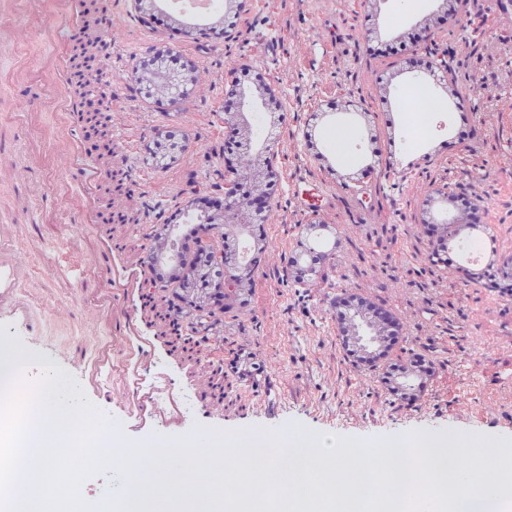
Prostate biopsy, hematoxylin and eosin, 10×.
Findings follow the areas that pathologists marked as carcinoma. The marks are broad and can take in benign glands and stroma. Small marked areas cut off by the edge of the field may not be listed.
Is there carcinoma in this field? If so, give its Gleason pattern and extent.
Yes: prostatic adenocarcinoma, Gleason pattern 3.
Pattern 3 in about 35% of the tissue.